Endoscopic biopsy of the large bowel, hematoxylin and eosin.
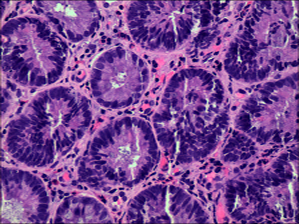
This is low-grade dysplasia (intraepithelial neoplasia).